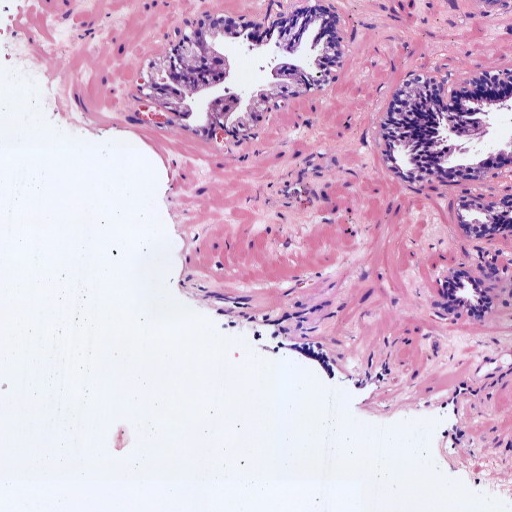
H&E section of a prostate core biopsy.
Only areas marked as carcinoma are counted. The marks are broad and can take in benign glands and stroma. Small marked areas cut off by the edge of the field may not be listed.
Benign prostatic tissue; no carcinoma.